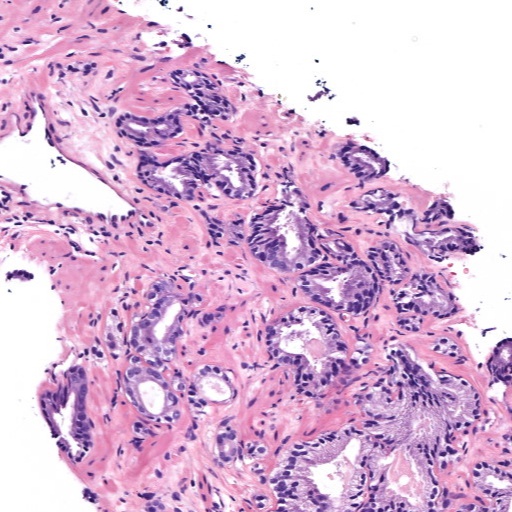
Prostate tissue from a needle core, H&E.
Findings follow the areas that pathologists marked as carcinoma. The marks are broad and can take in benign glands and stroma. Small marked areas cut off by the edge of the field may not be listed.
Diagnosis: adenocarcinoma of the prostate
Gleason pattern 3: about 25% of the tissue